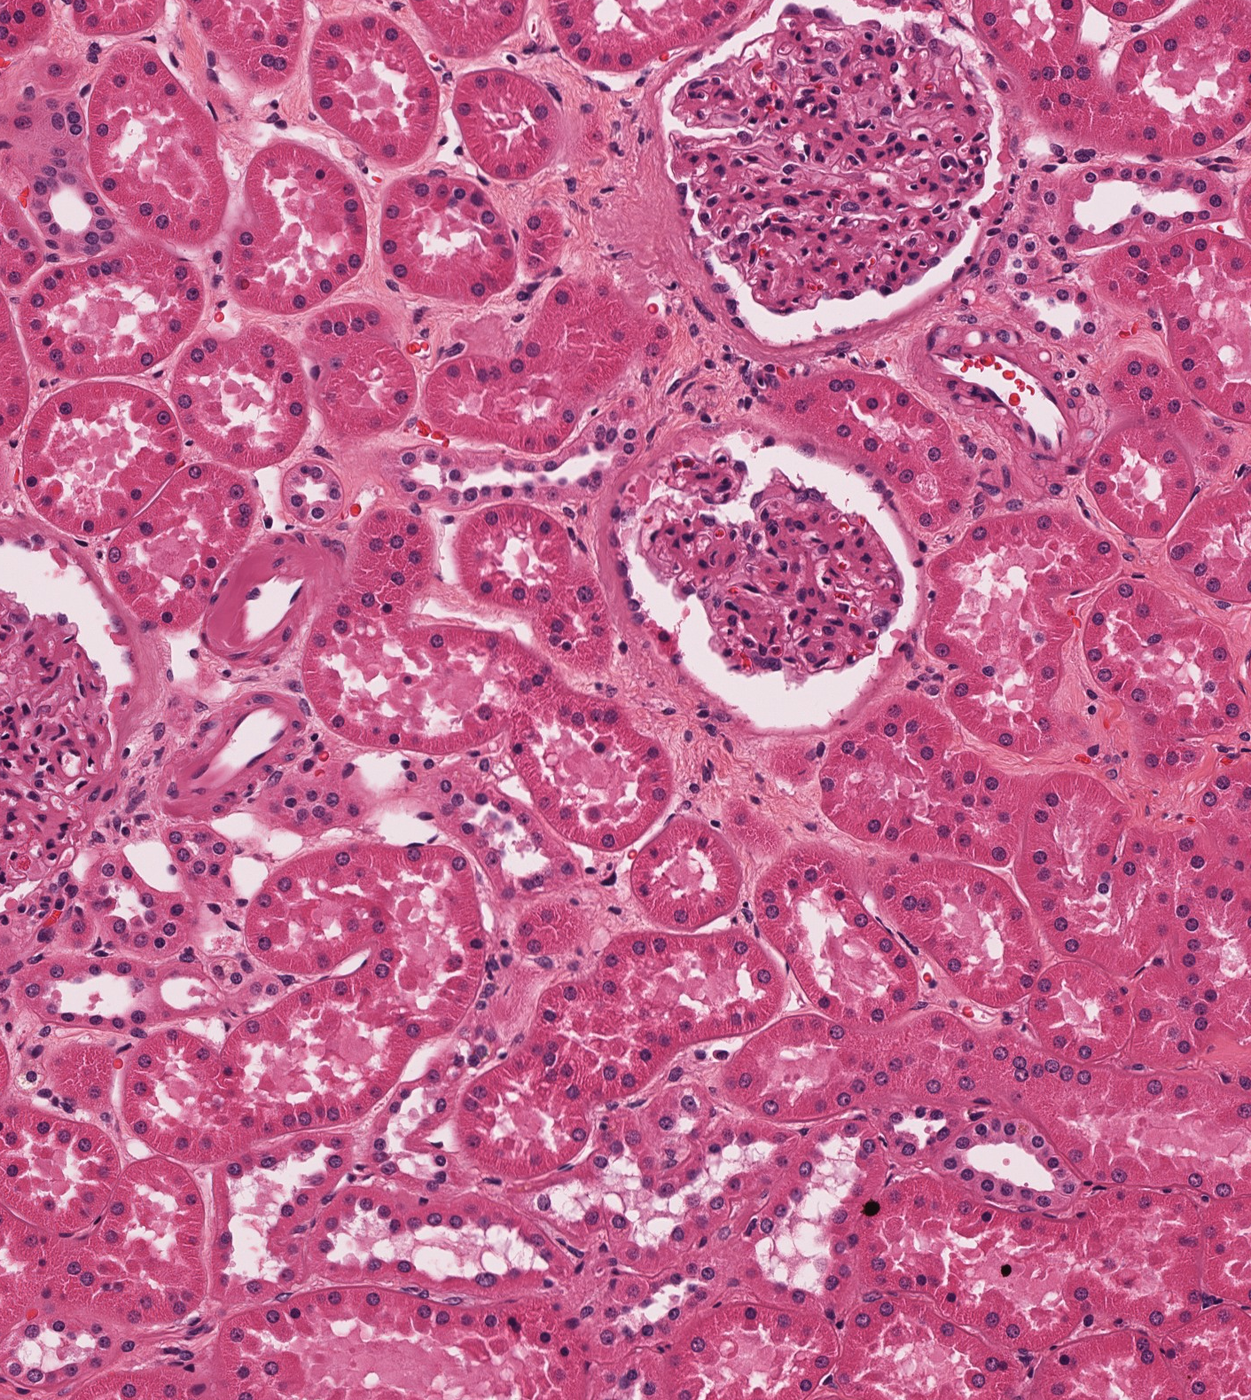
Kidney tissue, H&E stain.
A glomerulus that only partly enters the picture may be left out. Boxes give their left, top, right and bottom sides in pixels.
3 glomeruli, none sclerosed.
Normal:
- left=0, top=501, right=165, bottom=914 (cut by the edge)
- left=603, top=418, right=934, bottom=737
- left=656, top=0, right=1024, bottom=358 (cut by the edge)